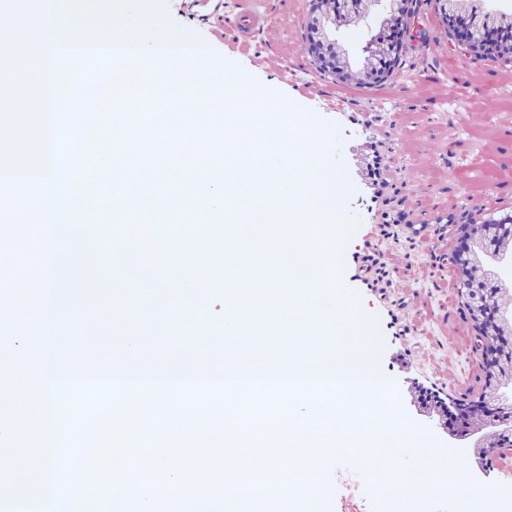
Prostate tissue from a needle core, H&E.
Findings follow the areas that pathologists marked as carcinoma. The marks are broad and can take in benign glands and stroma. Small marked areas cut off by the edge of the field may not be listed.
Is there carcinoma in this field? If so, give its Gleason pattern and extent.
No carcinoma. Benign prostate.